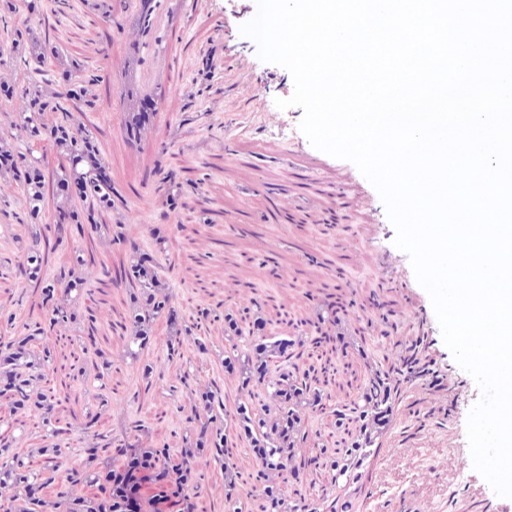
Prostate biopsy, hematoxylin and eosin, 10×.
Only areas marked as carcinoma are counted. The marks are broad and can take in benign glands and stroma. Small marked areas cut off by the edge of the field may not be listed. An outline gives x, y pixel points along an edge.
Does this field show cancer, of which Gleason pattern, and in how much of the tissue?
Yes: adenocarcinoma, Gleason pattern 5.
Pattern 5 in nearly all of the tissue.
Pattern 5:
(0, 0) (0, 511) (510, 511) (431, 390) (416, 297) (217, 3)